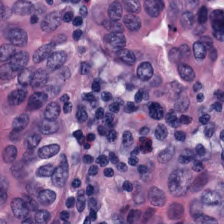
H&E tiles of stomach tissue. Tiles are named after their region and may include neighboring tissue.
Tissue type: tumor epithelium.